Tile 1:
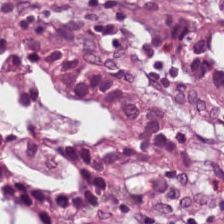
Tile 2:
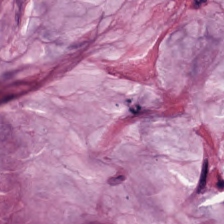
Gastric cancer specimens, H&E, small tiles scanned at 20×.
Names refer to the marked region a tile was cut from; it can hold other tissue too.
Tile 1: tumor epithelium.
Tile 2: mucin.